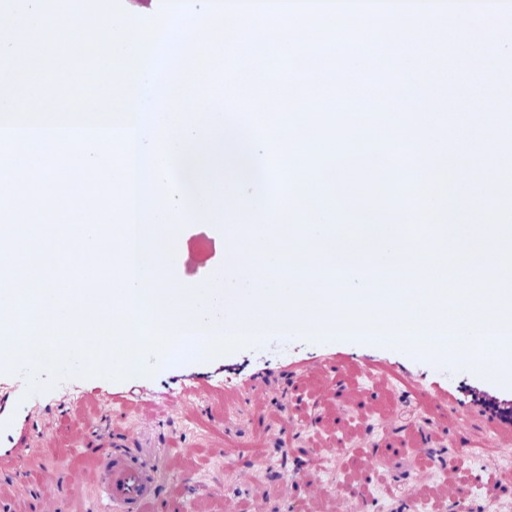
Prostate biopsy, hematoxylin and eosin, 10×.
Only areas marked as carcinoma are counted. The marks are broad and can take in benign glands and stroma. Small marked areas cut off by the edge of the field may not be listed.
Benign prostatic tissue; no carcinoma.